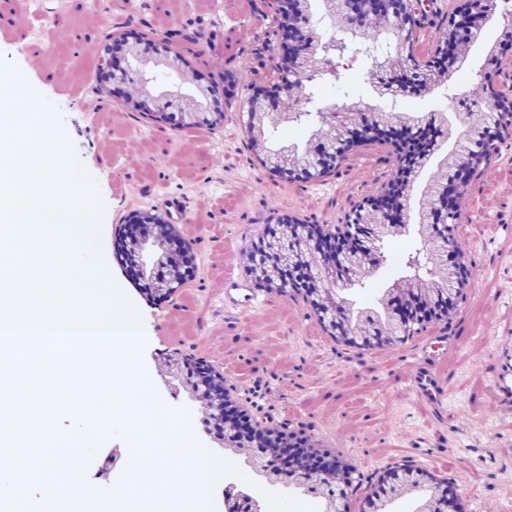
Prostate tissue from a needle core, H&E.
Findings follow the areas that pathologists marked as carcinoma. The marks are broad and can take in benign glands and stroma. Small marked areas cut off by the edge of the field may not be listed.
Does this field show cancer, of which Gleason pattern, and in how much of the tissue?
Benign prostatic tissue; no carcinoma.